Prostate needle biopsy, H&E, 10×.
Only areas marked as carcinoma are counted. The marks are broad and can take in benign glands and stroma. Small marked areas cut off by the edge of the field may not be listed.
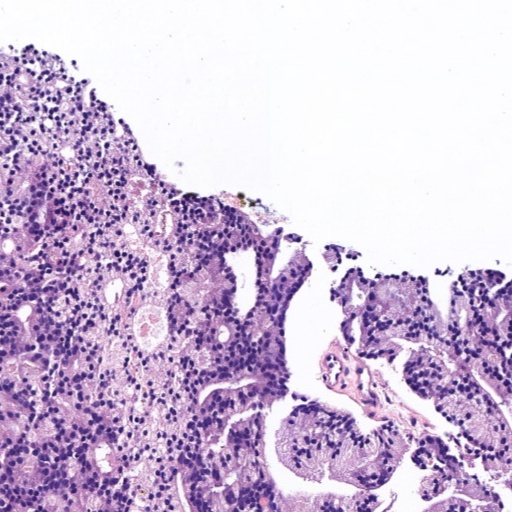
Prostatic adenocarcinoma, Gleason pattern 4 in about 45% of the tissue.
Cribriform glands are present.